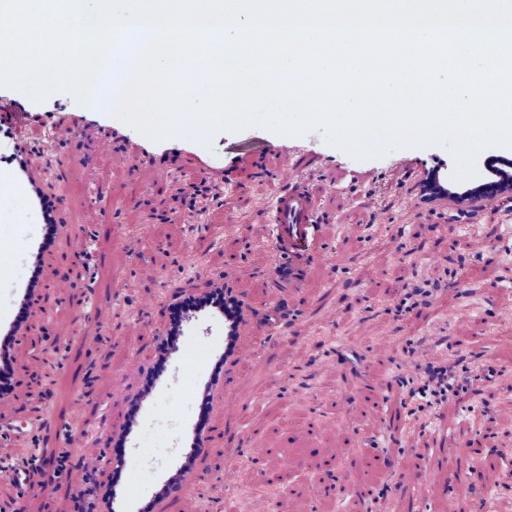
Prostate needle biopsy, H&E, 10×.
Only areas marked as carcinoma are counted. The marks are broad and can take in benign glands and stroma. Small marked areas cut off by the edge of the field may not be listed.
Benign prostatic tissue; no carcinoma.